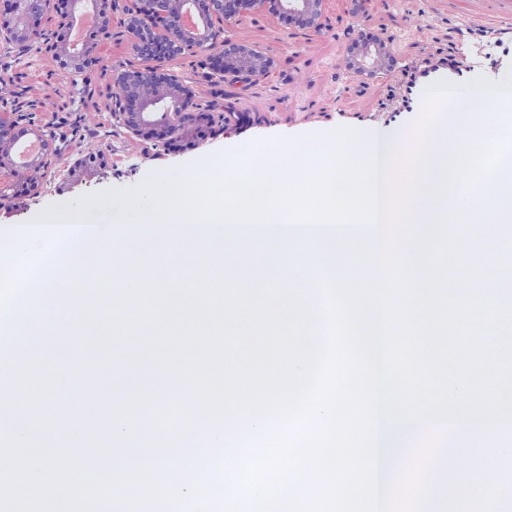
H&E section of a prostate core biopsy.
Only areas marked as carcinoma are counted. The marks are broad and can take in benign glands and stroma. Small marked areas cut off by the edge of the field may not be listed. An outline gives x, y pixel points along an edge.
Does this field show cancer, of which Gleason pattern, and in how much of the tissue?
Yes: adenocarcinoma of the prostate, Gleason pattern 3.
Pattern 3 in about 65% of the tissue.
Pattern 3:
0,214 61,179 82,183 124,163 149,137 170,142 264,115 222,87 284,67 276,52 245,48 240,19 293,27 345,76 387,73 390,52 324,0 0,0